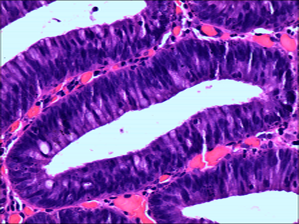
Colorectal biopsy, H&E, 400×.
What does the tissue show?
High-grade intraepithelial neoplasia.